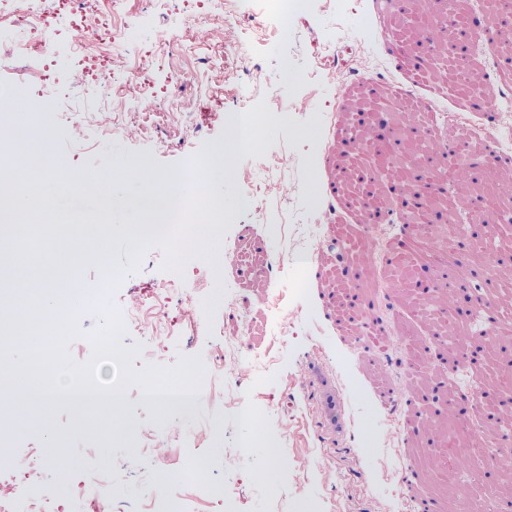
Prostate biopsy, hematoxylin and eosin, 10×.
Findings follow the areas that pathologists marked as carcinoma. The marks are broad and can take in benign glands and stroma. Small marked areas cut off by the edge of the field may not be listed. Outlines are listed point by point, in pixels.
No carcinoma. Benign prostate.